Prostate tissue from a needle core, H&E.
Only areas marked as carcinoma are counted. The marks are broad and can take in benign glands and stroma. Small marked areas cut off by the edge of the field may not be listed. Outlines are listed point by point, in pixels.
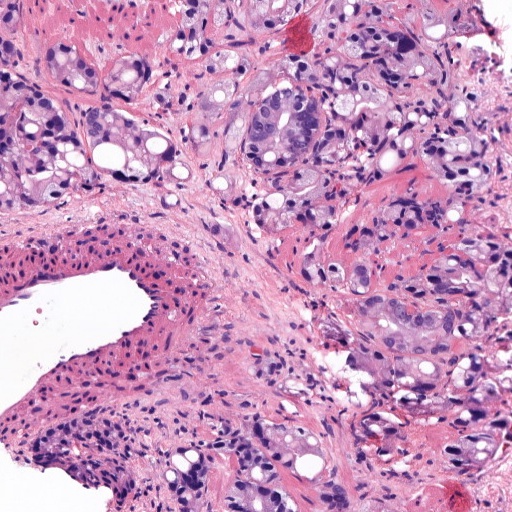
Diagnosis: prostatic adenocarcinoma
Gleason pattern 4: about 10% of the tissue
Gleason pattern 5: under 5% of the tissue
Cribriform pattern: absent.
Pattern 4:
0,33 0,215 40,211 69,192 84,199 100,175 150,187 166,212 178,210 162,181 176,147 151,123 132,122 97,99 100,76 83,47 43,44 36,58 40,85 26,75 19,45
Pattern 5:
427,204 415,198 392,196 390,199 385,200 382,205 382,210 378,211 385,223 380,230 377,231 368,227 360,227 359,224 355,224 344,230 340,238 342,243 341,246 351,251 356,251 360,260 358,263 351,265 349,275 345,281 341,265 338,261 329,259 323,267 320,267 309,255 302,255 297,262 298,279 311,287 319,287 323,283 329,288 346,288 353,296 367,295 375,287 371,288 373,258 378,249 384,243 392,239 392,236 388,233 389,229 393,226 398,226 404,230 419,230 424,223 424,209